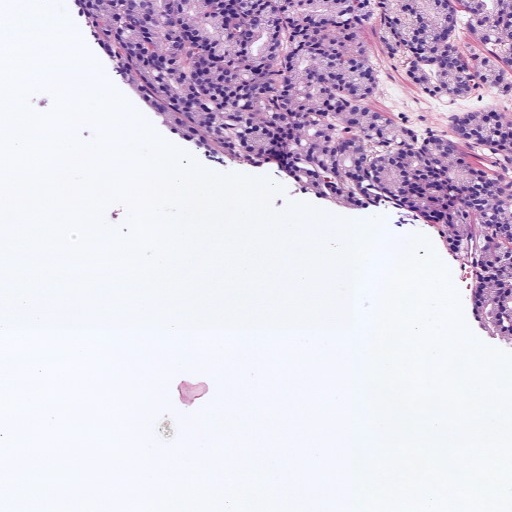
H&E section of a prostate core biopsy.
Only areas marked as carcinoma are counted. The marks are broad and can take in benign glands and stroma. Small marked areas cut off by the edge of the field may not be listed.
Prostatic adenocarcinoma, Gleason pattern 4 in nearly all of the tissue.